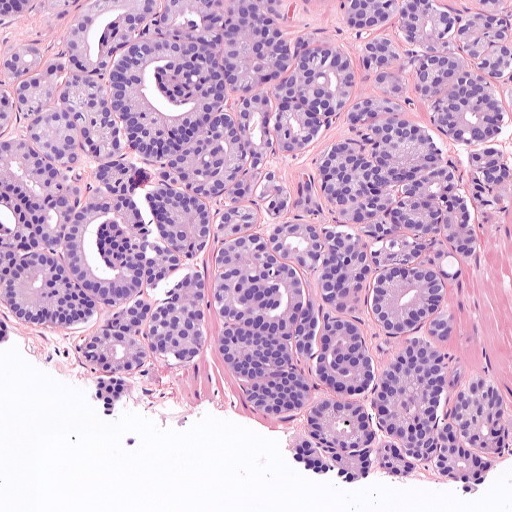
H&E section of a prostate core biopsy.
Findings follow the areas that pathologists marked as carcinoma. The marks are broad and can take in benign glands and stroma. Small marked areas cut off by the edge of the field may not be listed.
Adenocarcinoma, Gleason pattern 4 in about 20% and pattern 3 in about 5% of the tissue.
No cribriform glands.